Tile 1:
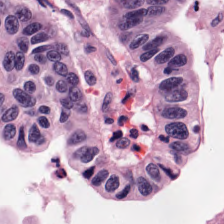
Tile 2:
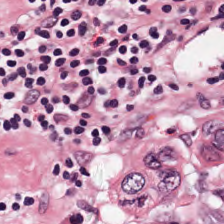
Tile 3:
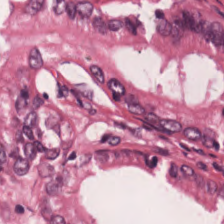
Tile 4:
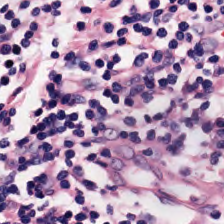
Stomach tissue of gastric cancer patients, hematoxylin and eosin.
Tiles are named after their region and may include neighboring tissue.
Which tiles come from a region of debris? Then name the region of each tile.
None of them.
Tile 1: tumor epithelium.
Tile 2: lymphocyte aggregate.
Tile 3: tumor epithelium.
Tile 4: lymphocyte aggregate.